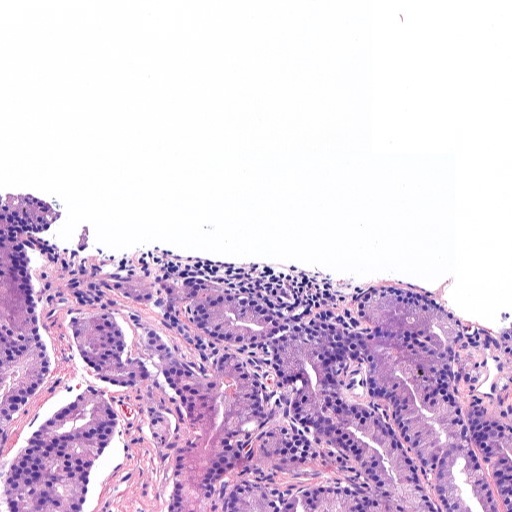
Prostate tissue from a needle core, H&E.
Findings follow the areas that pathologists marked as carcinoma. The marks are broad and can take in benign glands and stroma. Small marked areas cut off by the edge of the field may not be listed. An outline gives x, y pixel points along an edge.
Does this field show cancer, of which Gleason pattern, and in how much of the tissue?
Yes: adenocarcinoma of the prostate, Gleason pattern 4.
Pattern 4 in about 80% of the tissue.
Cribriform pattern: absent.
Pattern 4:
(0, 202) (0, 511) (511, 511) (511, 405) (467, 397) (474, 334) (414, 291) (299, 323) (220, 297) (162, 330) (39, 308) (52, 325) (28, 257) (59, 220)